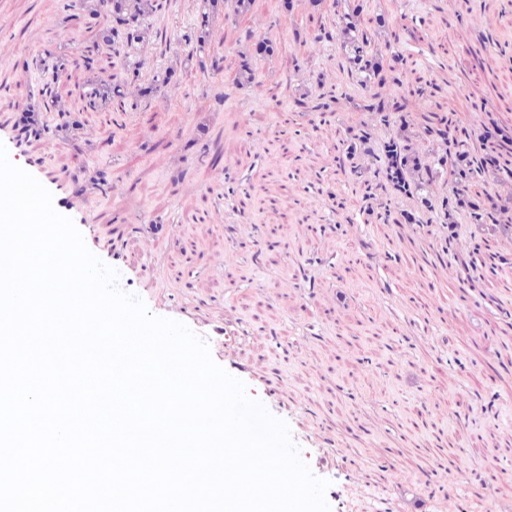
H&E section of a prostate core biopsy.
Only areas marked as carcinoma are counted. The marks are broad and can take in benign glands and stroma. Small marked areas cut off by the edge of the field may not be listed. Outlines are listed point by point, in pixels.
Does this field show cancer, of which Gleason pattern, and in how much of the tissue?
Yes: adenocarcinoma, Gleason pattern 5.
Pattern 5 in about 55% of the tissue.
Pattern 5:
6,58 22,147 130,232 215,209 293,127 390,235 511,292 511,110 468,0 42,0